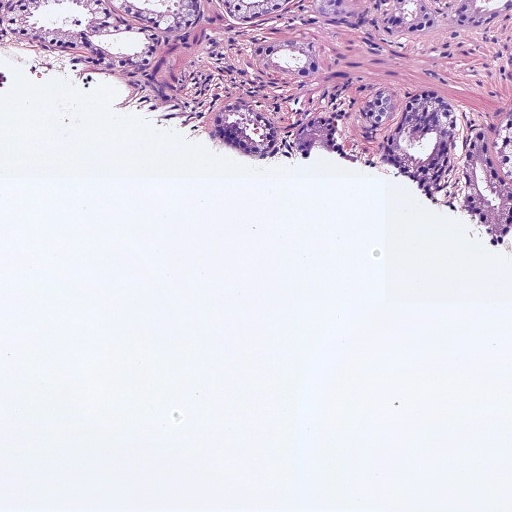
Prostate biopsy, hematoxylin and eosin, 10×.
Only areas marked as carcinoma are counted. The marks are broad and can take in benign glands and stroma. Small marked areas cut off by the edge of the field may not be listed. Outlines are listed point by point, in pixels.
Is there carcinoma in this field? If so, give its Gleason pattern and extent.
Yes: prostatic adenocarcinoma, Gleason pattern 3.
Pattern 3 in about 25% of the tissue.
Pattern 3:
(4, 22) (20, 38) (106, 64) (172, 64) (270, 78) (309, 71) (313, 77) (322, 67) (319, 45) (289, 22) (289, 10) (299, 0) (3, 0)